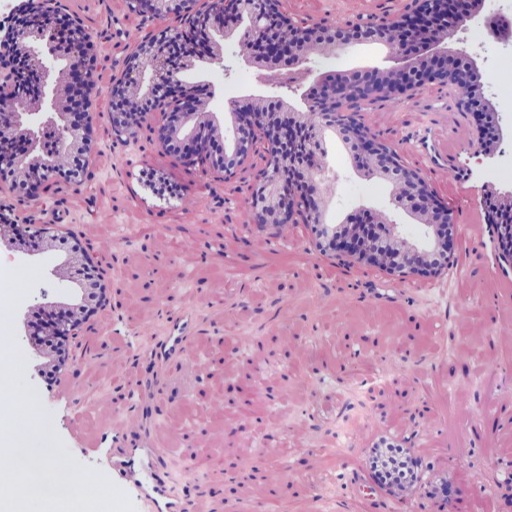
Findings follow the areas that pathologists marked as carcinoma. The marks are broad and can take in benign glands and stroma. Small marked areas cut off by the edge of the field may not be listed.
Prostate biopsy, hematoxylin and eosin, 10×.
No carcinoma. Benign prostate.